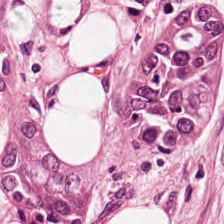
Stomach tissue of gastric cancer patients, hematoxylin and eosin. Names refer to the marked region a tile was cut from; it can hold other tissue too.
Tumor epithelium.
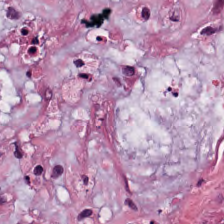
Mucus.
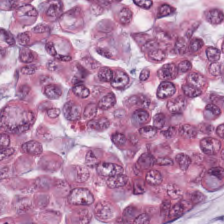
Tumor epithelium.
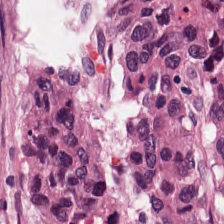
Tumor epithelium.
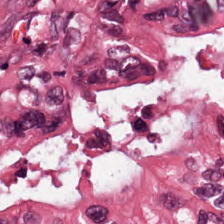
Tumor epithelium.
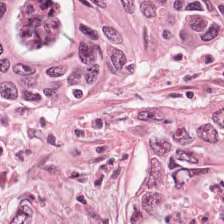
Tumor epithelium.